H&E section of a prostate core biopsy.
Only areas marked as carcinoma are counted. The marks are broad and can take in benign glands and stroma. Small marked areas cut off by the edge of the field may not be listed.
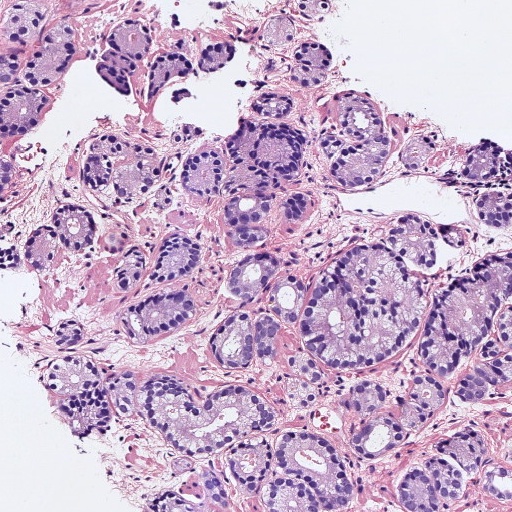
Prostatic adenocarcinoma, Gleason pattern 3 in about 20% and pattern 4 in about 5% of the tissue.